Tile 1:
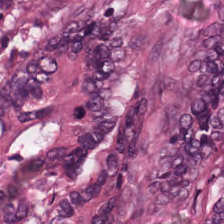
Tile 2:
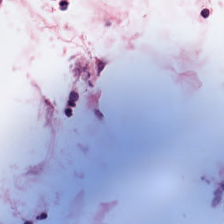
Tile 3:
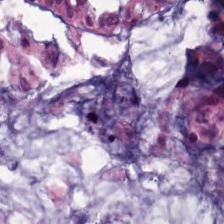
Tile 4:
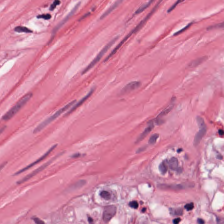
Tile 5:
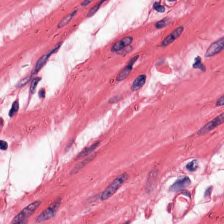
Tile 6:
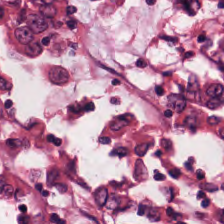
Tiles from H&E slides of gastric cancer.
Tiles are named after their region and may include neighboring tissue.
Tile 1: tumor epithelium.
Tile 2: mucus.
Tile 3: mucus.
Tile 4: muscle.
Tile 5: muscle.
Tile 6: tumor epithelium.